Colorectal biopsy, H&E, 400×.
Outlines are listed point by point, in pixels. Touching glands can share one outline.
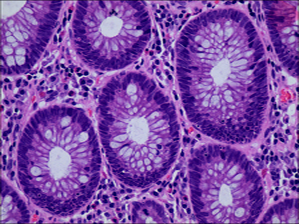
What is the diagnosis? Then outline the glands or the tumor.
Low-grade dysplasia (intraepithelial neoplasia).
Epithelium:
61,0 0,2 0,74 13,75 30,69 56,25
0,180 0,223 28,223 29,216 24,203 10,186
53,105 38,111 21,135 17,168 27,197 64,215 90,196 99,178 100,156 96,134 83,111
75,0 69,31 82,61 109,70 136,62 150,36 150,21 142,3
130,73 107,84 95,115 112,172 144,187 166,172 179,141 172,102 151,79
204,12 182,27 176,43 183,105 197,129 227,143 243,143 258,133 266,106 262,45 242,13
191,149 189,183 198,223 251,223 263,203 262,186 246,157 220,144
298,199 286,199 273,205 268,209 261,223 298,223
263,0 263,15 278,57 298,81 298,0